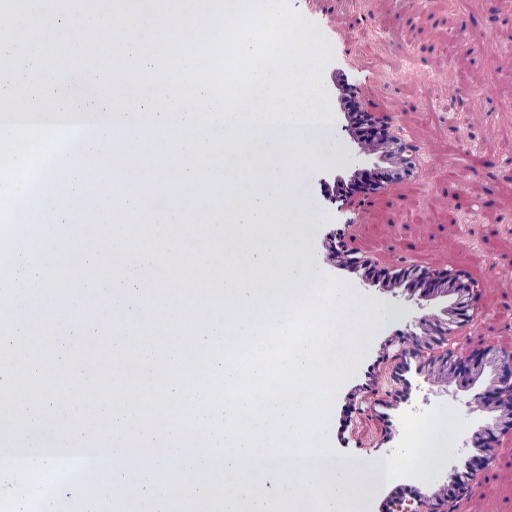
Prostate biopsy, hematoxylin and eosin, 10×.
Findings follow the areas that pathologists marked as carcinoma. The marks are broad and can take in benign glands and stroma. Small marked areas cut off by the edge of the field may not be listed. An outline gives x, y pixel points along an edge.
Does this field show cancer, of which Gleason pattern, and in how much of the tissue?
Benign prostatic tissue; no carcinoma.